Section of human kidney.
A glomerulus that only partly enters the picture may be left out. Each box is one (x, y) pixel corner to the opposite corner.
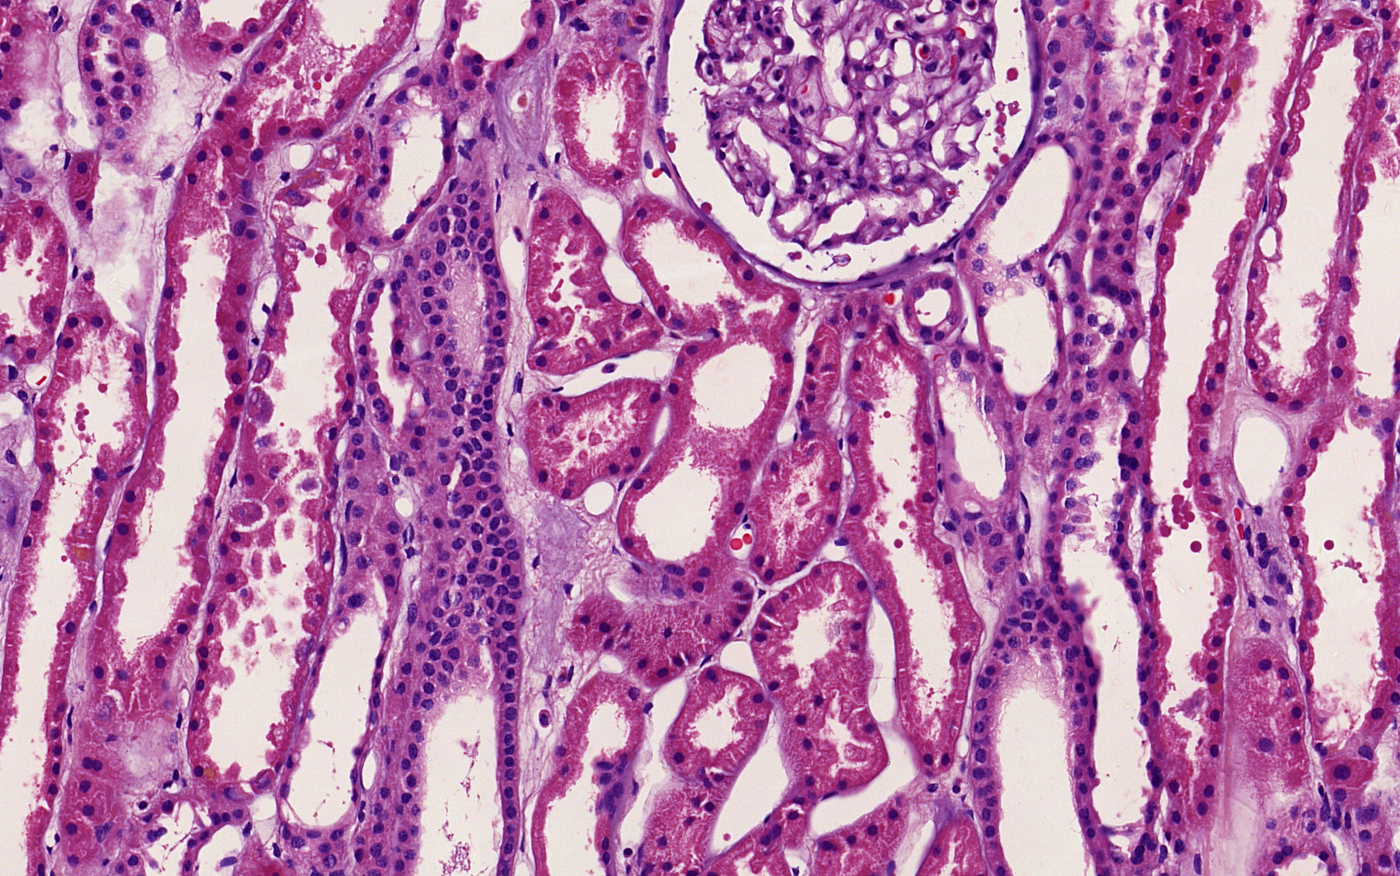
Normal glomerulus: (642, 0) to (1040, 302) (cut by the edge)
One normal glomerulus.